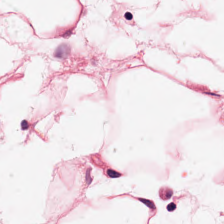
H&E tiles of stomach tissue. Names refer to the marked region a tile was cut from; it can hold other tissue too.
Region of adipose tissue.
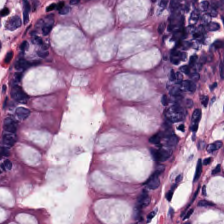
Region of normal mucosa.
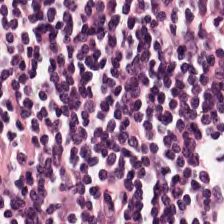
Region of lymphocyte aggregate.
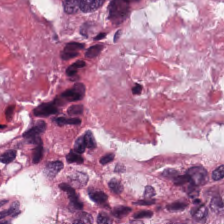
Region of debris.